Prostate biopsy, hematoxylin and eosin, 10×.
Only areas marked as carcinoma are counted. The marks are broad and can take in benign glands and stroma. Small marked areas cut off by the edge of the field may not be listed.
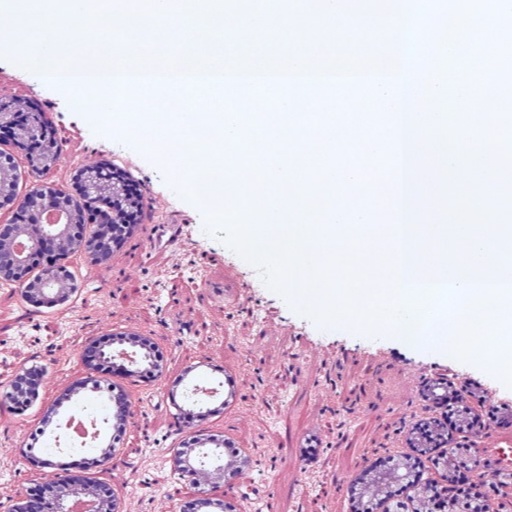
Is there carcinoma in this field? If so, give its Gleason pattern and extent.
Yes: prostatic adenocarcinoma, Gleason patterns 3 and 4.
Pattern 3 in about 25% and pattern 4 in under 5% of the tissue.